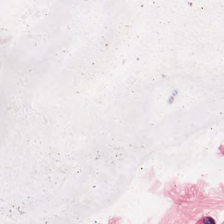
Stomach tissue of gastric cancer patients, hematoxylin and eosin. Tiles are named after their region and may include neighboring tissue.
Tissue class: mucus.
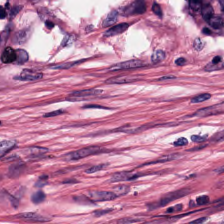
Tissue class: muscle.
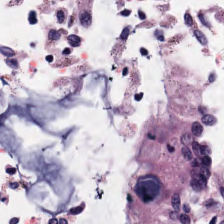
Tissue class: mucus.
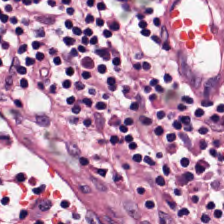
Tissue class: lymphocyte aggregate.
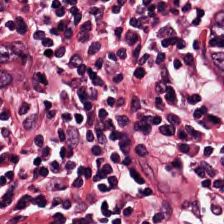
Tissue class: lymphocyte aggregate.
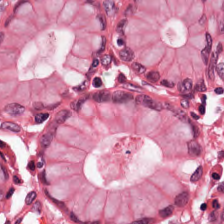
Tissue class: normal mucosa.
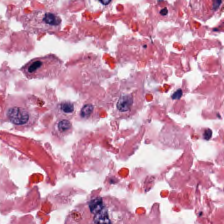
Tissue class: debris.
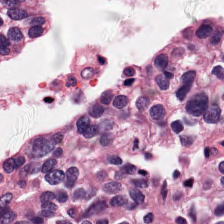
Tissue class: tumor epithelium.